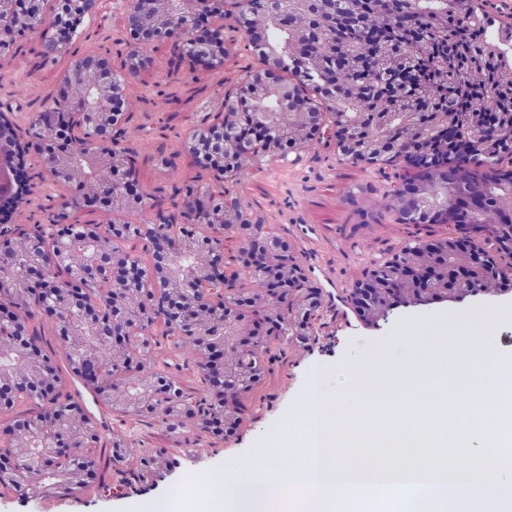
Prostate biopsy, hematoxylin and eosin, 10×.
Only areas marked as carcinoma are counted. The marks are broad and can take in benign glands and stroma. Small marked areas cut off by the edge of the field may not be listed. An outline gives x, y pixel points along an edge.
Diagnosis: adenocarcinoma of the prostate
Gleason pattern 4: about 75% of the tissue
There is a cribriform component.
Pattern 4:
0,118 0,227 20,212 25,200 24,164 21,154 17,151 18,147 11,131
138,50 82,54 28,118 59,191 0,233 0,414 33,405 0,432 0,489 10,506 74,497 95,476 88,426 55,357 103,401 108,464 133,462 151,476 166,470 173,443 203,449 240,435 241,400 270,372 266,333 291,356 315,349 322,299 290,245 260,228 236,189 214,191 205,224 158,224 143,204 139,164 119,138 131,110 117,78 151,73
0,60 5,58 12,43 51,16 51,22 29,59 28,76 31,81 36,81 51,73 96,0 0,0
128,34 133,39 172,37 179,64 208,73 223,62 221,48 207,32 210,11 254,0 139,0 129,11
257,0 248,32 277,65 252,70 188,133 191,160 216,179 258,175 319,143 326,125 353,170 404,172 367,201 366,220 402,235 452,227 474,238 355,274 346,289 364,316 508,291 479,244 511,255 511,170 501,167 511,154 510,10 494,0